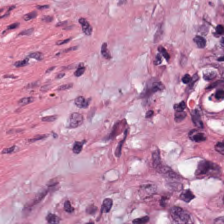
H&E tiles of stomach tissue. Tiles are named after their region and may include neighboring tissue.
Stroma.
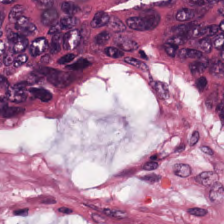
Tumor epithelium.
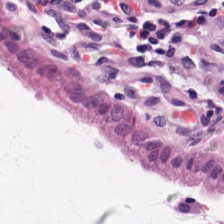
Normal gastric mucosa.
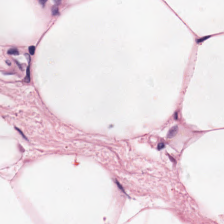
Adipose tissue.
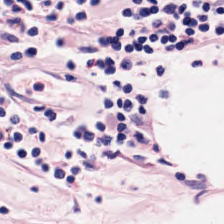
Lymphocyte aggregate.
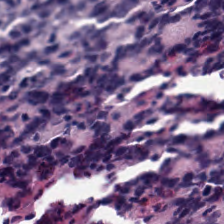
Lymphocyte aggregate.
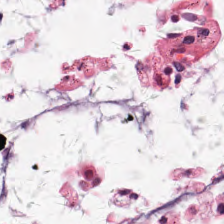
Mucin.
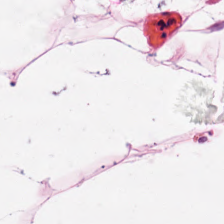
Adipose tissue.